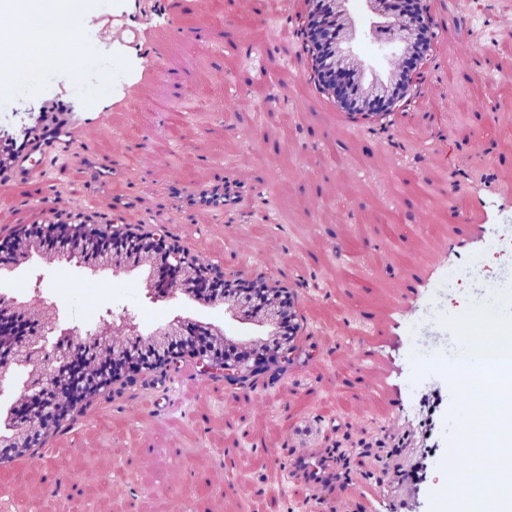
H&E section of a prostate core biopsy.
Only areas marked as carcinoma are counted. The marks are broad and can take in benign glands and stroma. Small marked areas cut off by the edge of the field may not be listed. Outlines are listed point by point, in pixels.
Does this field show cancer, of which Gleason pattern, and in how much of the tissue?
No carcinoma. Benign prostate.